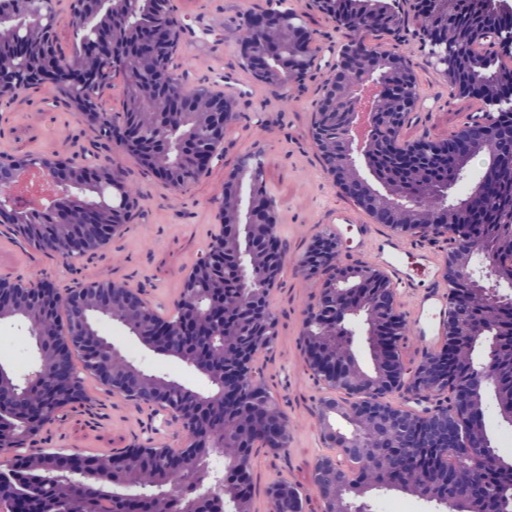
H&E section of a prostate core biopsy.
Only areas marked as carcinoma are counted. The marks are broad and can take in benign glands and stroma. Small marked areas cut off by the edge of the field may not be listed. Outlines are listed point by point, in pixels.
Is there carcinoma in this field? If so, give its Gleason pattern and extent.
Yes: prostatic adenocarcinoma, Gleason pattern 4.
Pattern 4 in about 75% of the tissue.
Pattern 4:
(324, 32) (283, 7) (240, 15) (238, 54) (258, 95) (252, 142) (226, 183) (218, 228) (188, 273) (174, 321) (152, 299) (65, 275) (67, 257) (111, 242) (136, 220) (123, 174) (55, 154) (0, 151) (0, 235) (57, 265) (44, 280) (0, 276) (0, 322) (23, 320) (35, 366) (21, 373) (0, 360) (0, 511) (253, 511) (255, 449) (290, 437) (288, 409) (245, 381) (280, 333) (268, 304) (284, 261) (259, 122) (271, 101) (298, 99) (316, 82) (327, 56)
(0, 4) (0, 107) (15, 92) (50, 90) (83, 123) (128, 150) (163, 187) (192, 192) (204, 183) (234, 104) (221, 89) (190, 84) (176, 74) (173, 60) (187, 38) (187, 24) (174, 0) (70, 0) (69, 59) (52, 31) (50, 5) (43, 0)
(316, 0) (341, 43) (305, 126) (312, 168) (371, 219) (451, 244) (439, 275) (442, 350) (400, 380) (403, 314) (391, 282) (368, 259) (341, 262) (328, 231) (304, 241) (290, 285) (315, 283) (317, 305) (292, 346) (324, 390) (295, 402) (317, 425) (321, 511) (376, 511) (375, 495) (433, 511) (511, 511) (511, 456) (487, 420) (494, 410) (511, 429) (511, 105) (458, 141) (407, 142) (422, 87) (411, 46) (471, 108) (511, 97) (511, 0)